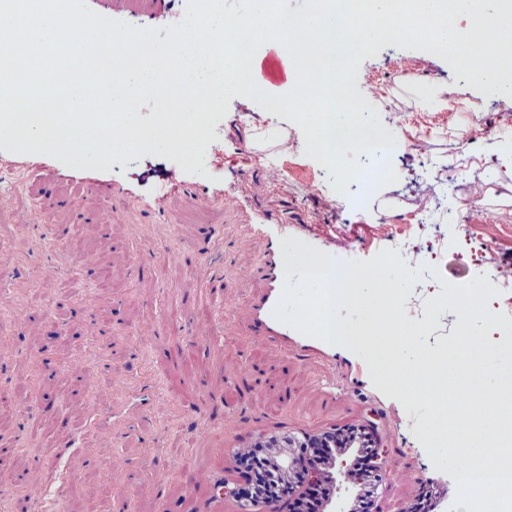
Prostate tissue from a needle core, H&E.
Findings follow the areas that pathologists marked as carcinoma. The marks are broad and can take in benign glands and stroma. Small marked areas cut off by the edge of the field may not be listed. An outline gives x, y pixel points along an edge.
Benign prostatic tissue; no carcinoma.